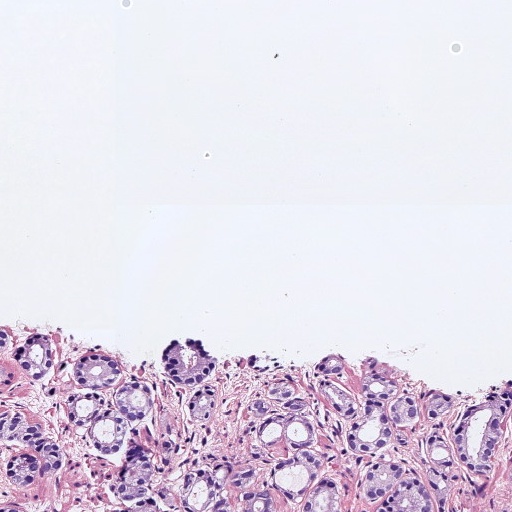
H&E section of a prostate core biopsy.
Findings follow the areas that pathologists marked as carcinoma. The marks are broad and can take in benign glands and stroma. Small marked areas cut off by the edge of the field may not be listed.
Adenocarcinoma, Gleason pattern 3 in about 65% of the tissue.